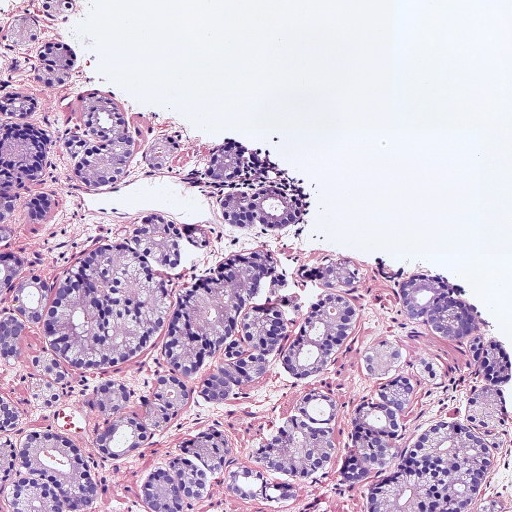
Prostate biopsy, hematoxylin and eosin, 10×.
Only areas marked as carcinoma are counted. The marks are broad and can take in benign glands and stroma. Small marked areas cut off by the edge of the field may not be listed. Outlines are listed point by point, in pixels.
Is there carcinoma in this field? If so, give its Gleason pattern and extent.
Yes: prostatic adenocarcinoma, Gleason patterns 3 and 4.
Pattern 3 in about 10% and pattern 4 in about 10% of the tissue.
Pattern 3:
0,381 0,511 126,511 121,487 158,428 141,412 84,430 43,425 29,399
Pattern 4:
182,265 131,228 90,236 61,263 50,289 57,339 71,354 128,352 154,339 176,317 187,276